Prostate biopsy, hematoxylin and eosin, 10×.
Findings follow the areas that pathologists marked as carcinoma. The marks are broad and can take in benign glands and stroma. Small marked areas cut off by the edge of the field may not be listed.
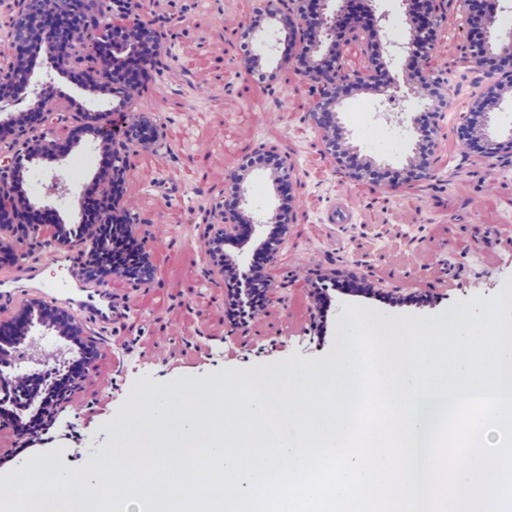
Benign prostatic tissue; no carcinoma.